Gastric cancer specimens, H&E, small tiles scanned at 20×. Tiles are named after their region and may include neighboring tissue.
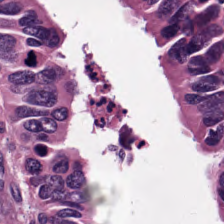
Region of tumor epithelium.